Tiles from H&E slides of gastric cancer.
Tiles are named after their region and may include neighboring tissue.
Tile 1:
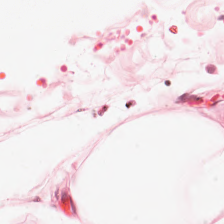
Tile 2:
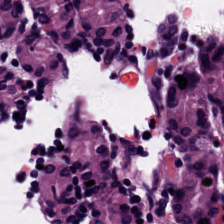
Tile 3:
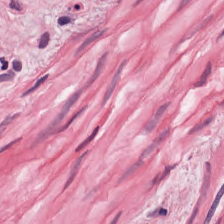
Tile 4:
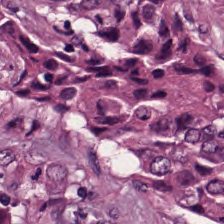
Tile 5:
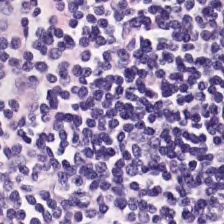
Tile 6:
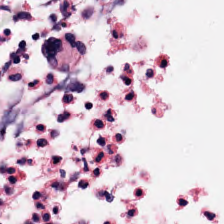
Tile 1: adipose tissue.
Tile 2: tumor epithelium.
Tile 3: muscle.
Tile 4: tumor epithelium.
Tile 5: lymphocyte aggregate.
Tile 6: debris.